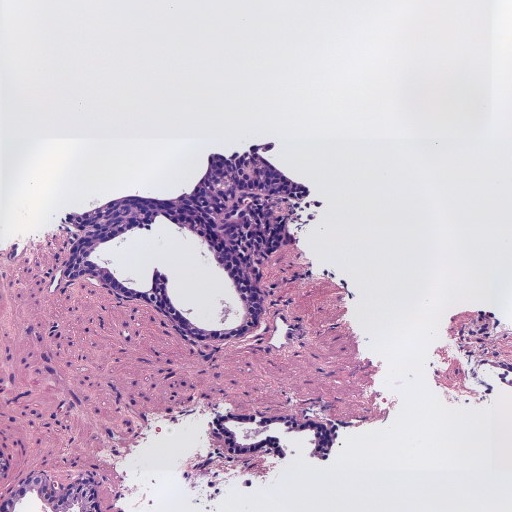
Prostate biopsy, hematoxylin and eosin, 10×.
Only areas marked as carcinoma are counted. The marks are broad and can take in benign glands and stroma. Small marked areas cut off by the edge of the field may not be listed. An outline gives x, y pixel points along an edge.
No carcinoma. Benign prostate.